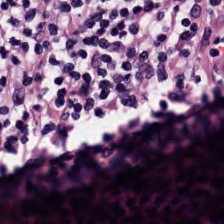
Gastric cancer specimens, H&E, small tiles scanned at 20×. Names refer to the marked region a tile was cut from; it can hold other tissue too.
Tissue class: lymphocyte aggregate.
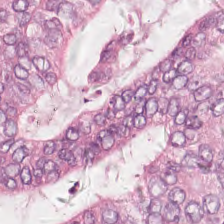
Tissue class: tumor epithelium.
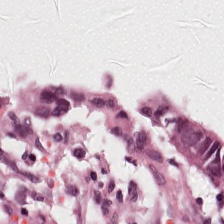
Tissue class: normal mucosa.
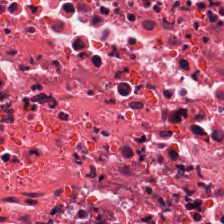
Tissue class: debris.
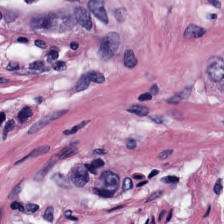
Tissue class: stroma.
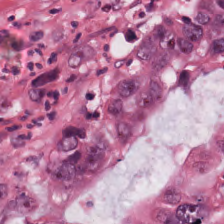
Tissue class: tumor epithelium.